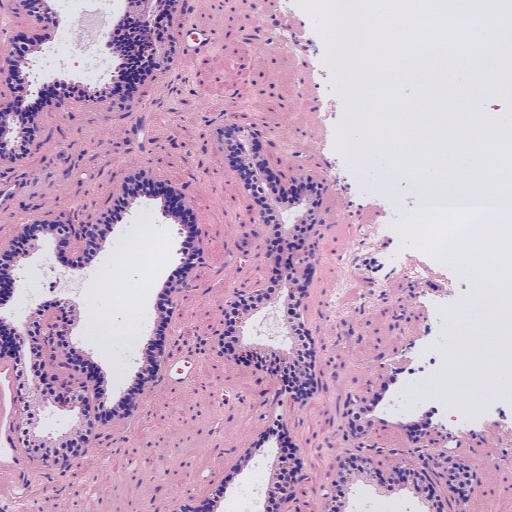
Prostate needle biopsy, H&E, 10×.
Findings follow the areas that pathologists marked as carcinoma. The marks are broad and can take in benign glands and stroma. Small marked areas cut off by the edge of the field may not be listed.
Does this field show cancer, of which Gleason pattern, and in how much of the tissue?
No carcinoma. Benign prostate.